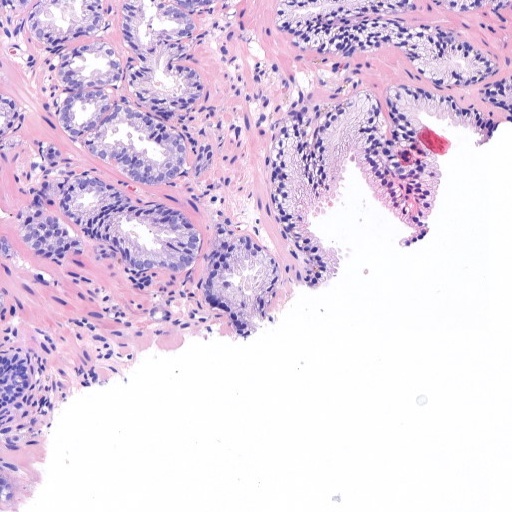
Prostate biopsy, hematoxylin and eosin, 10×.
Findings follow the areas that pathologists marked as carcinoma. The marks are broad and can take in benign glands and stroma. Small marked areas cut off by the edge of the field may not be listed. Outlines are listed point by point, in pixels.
Adenocarcinoma, Gleason pattern 3 in about 40% of the tissue.
Pattern 3:
(0, 0) (0, 319) (25, 262) (83, 253) (179, 270) (240, 339) (272, 324) (286, 279) (269, 240) (200, 224) (168, 194) (217, 167) (197, 55) (223, 0)